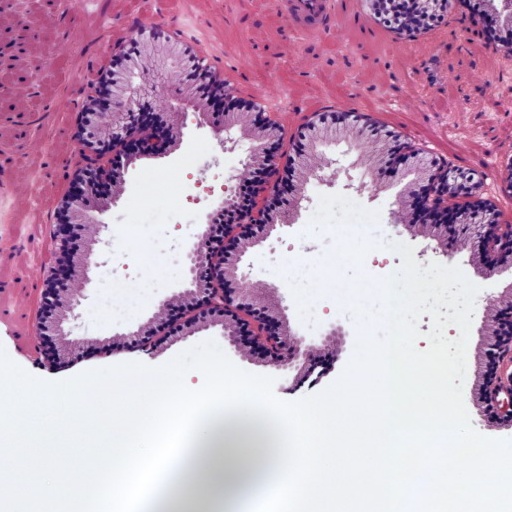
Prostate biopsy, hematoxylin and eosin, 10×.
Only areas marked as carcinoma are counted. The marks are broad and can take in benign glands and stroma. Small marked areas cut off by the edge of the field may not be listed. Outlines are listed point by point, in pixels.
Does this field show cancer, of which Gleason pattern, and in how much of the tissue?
No carcinoma. Benign prostate.